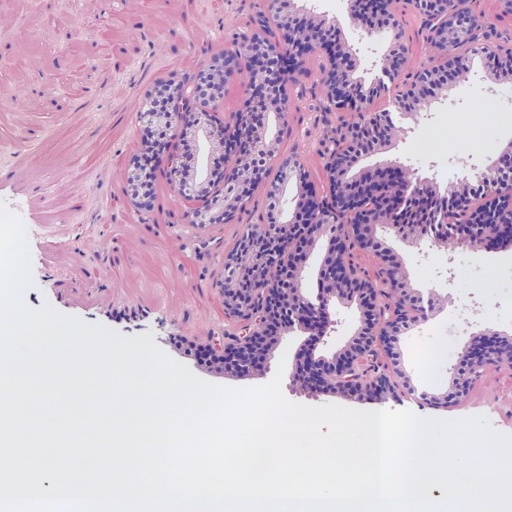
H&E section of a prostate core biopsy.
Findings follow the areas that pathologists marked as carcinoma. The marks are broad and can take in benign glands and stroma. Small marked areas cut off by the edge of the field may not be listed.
Benign prostatic tissue; no carcinoma.